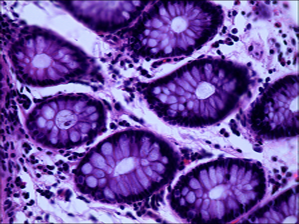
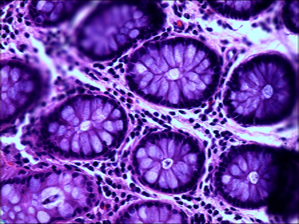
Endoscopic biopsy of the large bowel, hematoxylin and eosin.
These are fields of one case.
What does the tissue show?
Benign colorectal glands without dysplasia.